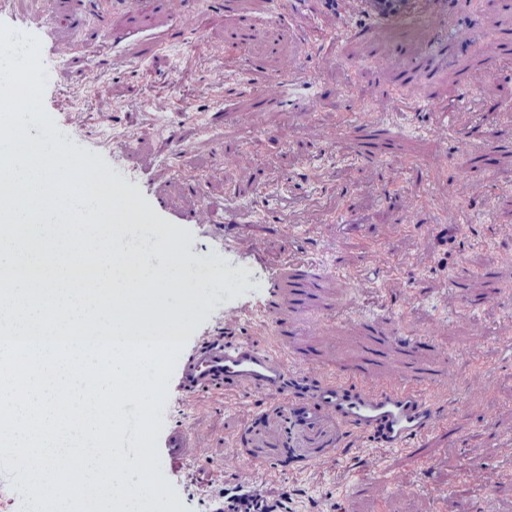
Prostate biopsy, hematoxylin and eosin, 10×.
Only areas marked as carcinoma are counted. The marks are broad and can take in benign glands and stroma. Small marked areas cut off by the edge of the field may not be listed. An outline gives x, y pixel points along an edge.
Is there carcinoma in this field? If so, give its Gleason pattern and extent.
Yes: adenocarcinoma, Gleason pattern 4.
Pattern 4 in under 5% of the tissue.
Pattern 4:
328,3 350,11 370,14 378,19 387,19 423,10 440,0 328,0